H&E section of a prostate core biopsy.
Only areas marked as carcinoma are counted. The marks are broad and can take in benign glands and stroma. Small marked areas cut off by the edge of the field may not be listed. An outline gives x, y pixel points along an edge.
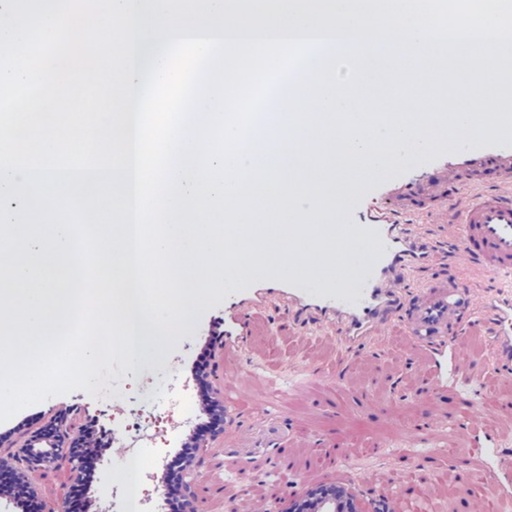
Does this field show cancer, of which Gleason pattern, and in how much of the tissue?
Benign prostatic tissue; no carcinoma.